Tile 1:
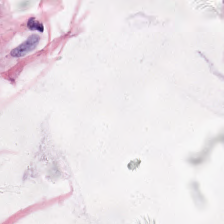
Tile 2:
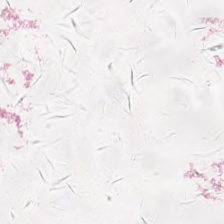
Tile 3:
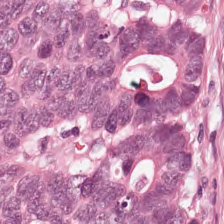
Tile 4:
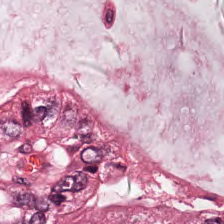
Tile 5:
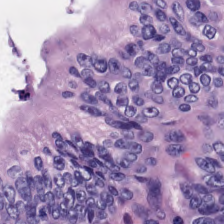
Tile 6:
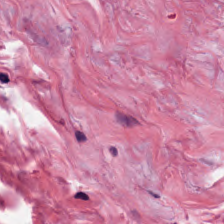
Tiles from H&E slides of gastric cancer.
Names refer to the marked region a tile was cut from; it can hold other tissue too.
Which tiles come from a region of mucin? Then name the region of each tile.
Tiles 1, 2 and 4.
Tile 1: mucin.
Tile 2: mucin.
Tile 3: tumor epithelium.
Tile 4: mucin.
Tile 5: tumor epithelium.
Tile 6: stroma.